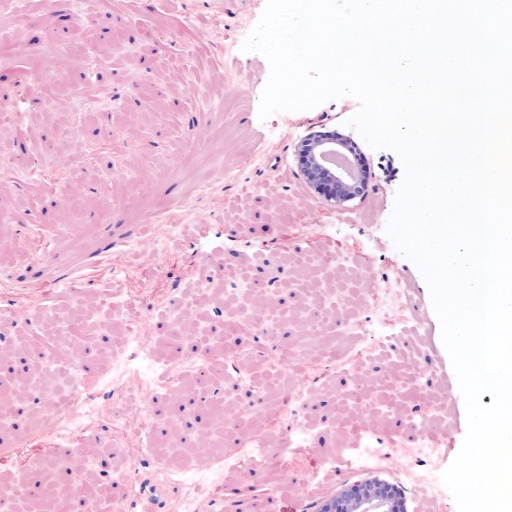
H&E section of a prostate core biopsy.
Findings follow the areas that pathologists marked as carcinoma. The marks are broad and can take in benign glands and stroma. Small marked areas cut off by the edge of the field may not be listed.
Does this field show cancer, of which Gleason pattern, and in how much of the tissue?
Yes: prostatic adenocarcinoma, Gleason pattern 3.
Pattern 3 in under 5% of the tissue.